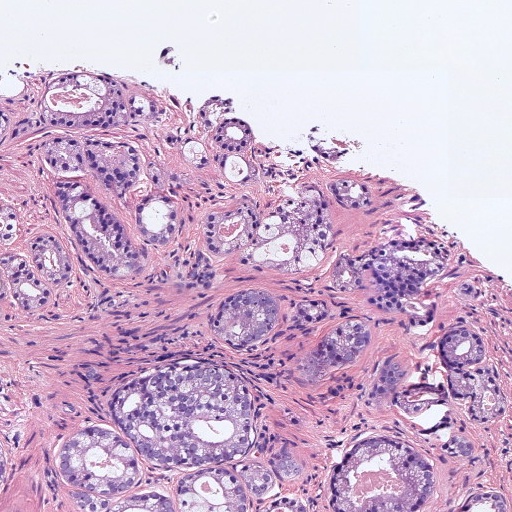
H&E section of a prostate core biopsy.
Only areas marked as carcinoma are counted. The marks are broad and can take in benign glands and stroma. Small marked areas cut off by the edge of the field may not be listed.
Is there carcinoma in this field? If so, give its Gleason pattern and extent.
Yes: adenocarcinoma, Gleason pattern 3.
Pattern 3 in about 30% of the tissue.